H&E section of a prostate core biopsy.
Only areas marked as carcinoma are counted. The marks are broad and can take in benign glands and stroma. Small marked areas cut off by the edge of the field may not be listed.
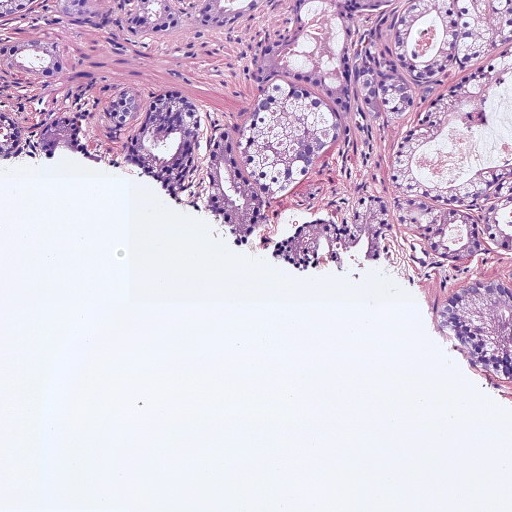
Diagnosis: adenocarcinoma
Gleason pattern 3: under 5% of the tissue